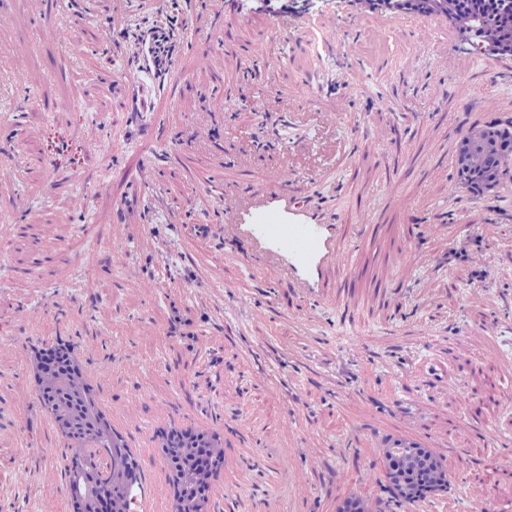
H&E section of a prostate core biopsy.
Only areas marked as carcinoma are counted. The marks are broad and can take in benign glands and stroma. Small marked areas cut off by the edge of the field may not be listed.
Diagnosis: adenocarcinoma of the prostate
Gleason pattern 4: about 10% of the tissue